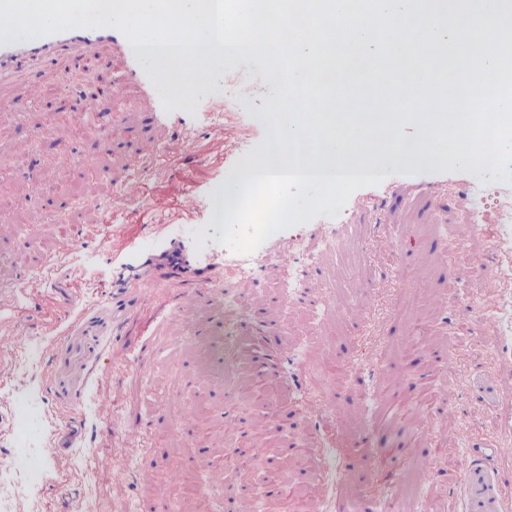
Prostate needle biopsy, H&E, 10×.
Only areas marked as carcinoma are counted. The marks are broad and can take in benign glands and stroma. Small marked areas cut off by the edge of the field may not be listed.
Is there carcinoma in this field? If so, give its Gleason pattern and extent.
Benign prostatic tissue; no carcinoma.